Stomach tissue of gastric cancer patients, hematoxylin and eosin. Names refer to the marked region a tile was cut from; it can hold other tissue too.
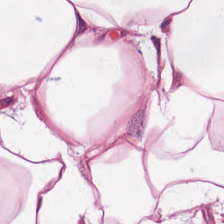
Tissue class: adipose tissue.
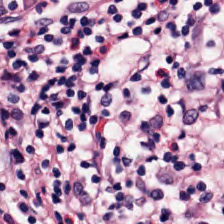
Tissue class: lymphocyte aggregate.
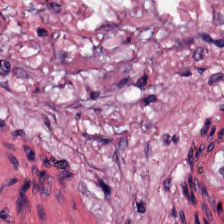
Tissue class: stroma.
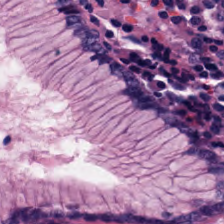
Tissue class: normal gastric mucosa.
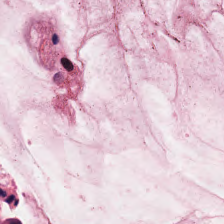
Tissue class: mucin.
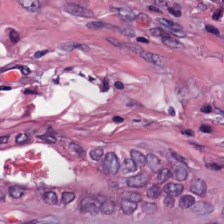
Tissue class: tumor epithelium.